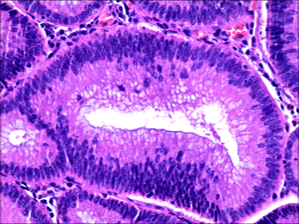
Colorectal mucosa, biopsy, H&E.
The findings are those of low-grade intraepithelial neoplasia.